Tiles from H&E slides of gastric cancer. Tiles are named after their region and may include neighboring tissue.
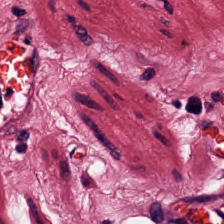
Tissue class: muscle.